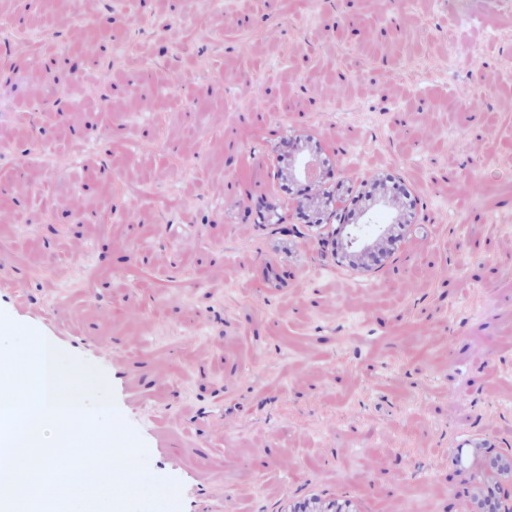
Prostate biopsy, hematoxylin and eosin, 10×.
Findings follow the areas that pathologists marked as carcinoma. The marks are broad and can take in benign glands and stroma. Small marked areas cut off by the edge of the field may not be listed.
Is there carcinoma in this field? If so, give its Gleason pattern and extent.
Yes: prostatic adenocarcinoma, Gleason pattern 3.
Pattern 3 in under 5% of the tissue.